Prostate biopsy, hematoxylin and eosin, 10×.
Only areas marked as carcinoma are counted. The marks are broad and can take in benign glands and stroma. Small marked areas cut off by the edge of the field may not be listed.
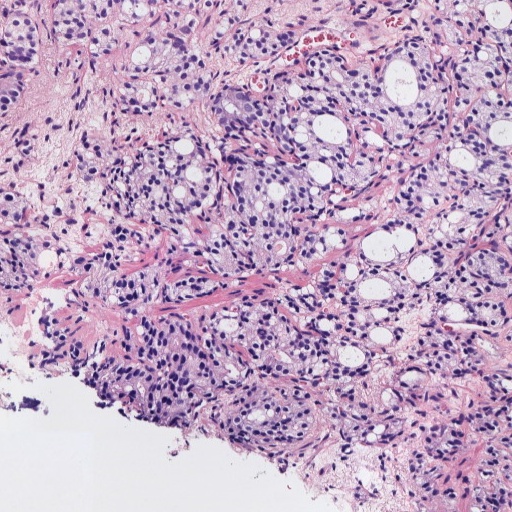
Adenocarcinoma, Gleason pattern 4 in nearly all of the tissue.
Cribriform pattern: absent.